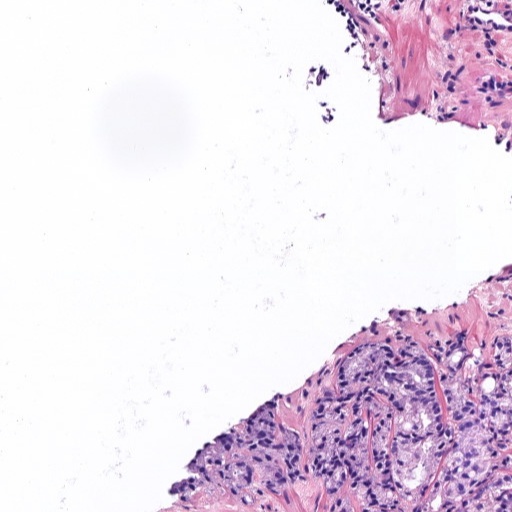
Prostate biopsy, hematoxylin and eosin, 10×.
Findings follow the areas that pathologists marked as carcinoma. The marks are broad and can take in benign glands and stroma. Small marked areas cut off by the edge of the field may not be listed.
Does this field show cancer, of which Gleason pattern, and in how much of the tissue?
Yes: prostatic adenocarcinoma, Gleason pattern 4.
Pattern 4 in about 45% of the tissue.